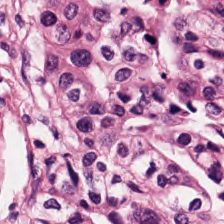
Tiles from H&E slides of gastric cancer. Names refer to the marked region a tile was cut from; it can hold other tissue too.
Region of tumor epithelium.
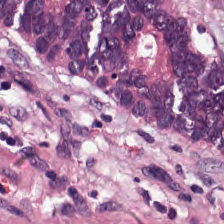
Region of tumor epithelium.
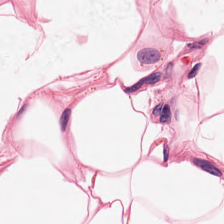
Region of adipose tissue.
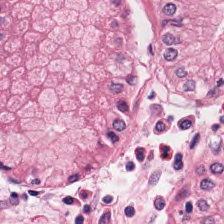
Region of normal gastric mucosa.